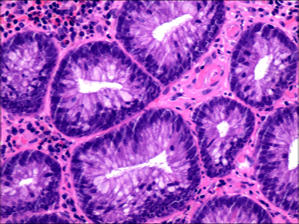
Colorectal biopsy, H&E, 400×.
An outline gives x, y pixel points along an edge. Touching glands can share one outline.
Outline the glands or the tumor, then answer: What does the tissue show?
Glands:
42,32 18,33 0,42 0,106 13,112 35,111 47,88 57,47
58,164 39,151 25,150 0,167 0,218 24,215 41,207 57,208
25,220 25,223 67,223 66,220 50,215 32,216
158,86 117,46 92,41 62,58 52,84 51,116 60,132 88,135 140,110 157,95
179,115 147,110 126,127 75,149 74,188 79,206 93,223 143,223 183,208 199,180 192,137
116,37 166,84 207,50 223,22 222,0 125,0
190,222 271,223 267,213 248,197 224,195 202,204
221,96 213,97 193,113 202,160 209,176 222,176 233,168 236,151 254,124 250,111
262,22 242,33 231,57 231,89 255,107 276,100 294,81 298,51 277,27
270,112 258,132 254,168 264,195 276,206 298,213 298,102
Low-grade intraepithelial neoplasia.